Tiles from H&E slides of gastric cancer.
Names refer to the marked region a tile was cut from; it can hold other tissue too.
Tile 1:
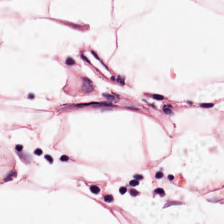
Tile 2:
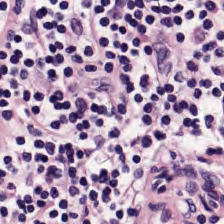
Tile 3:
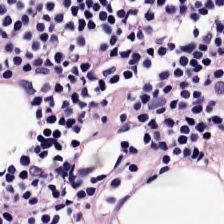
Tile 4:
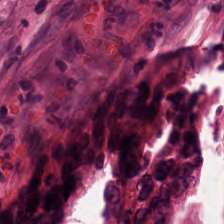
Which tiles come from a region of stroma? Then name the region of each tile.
None of them.
Tile 1: adipose tissue.
Tile 2: lymphocyte aggregate.
Tile 3: lymphocyte aggregate.
Tile 4: tumor epithelium.